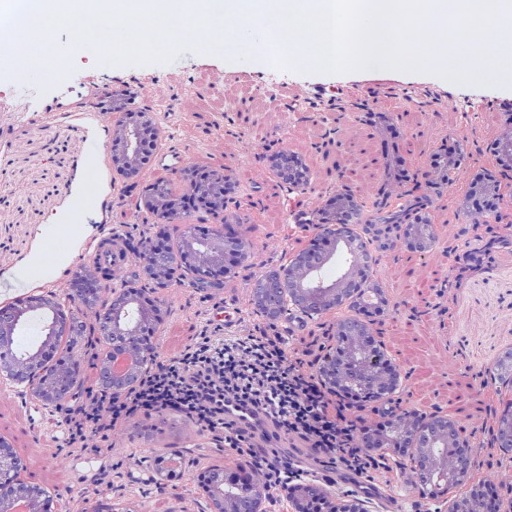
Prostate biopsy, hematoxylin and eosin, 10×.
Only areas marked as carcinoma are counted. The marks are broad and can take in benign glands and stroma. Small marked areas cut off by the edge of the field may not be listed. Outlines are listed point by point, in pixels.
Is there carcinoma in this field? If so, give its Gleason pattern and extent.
Yes: prostatic adenocarcinoma, Gleason pattern 3.
Pattern 3 in about 65% of the tissue.
Pattern 3:
100,88 123,184 112,228 87,266 0,317 0,511 511,511 492,480 462,481 471,446 456,416 401,405 407,383 367,277 377,255 440,249 426,209 462,180 451,138 414,172 373,112 377,190 356,214 340,189 321,213 299,208 315,173 273,149 297,249 286,271 251,279 239,265 258,226 235,211 235,185 185,164 193,191 174,194 171,178 148,173 157,126 124,89
511,227 498,236 478,241 461,249 457,256 457,263 465,276 482,276 506,264 511,264
511,102 501,101 497,105 500,133 491,138 483,149 484,163 494,173 475,169 467,173 464,193 457,207 457,213 464,218 488,217 502,207 511,207